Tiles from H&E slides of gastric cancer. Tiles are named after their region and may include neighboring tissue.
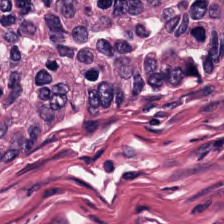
Tissue type: tumor epithelium.
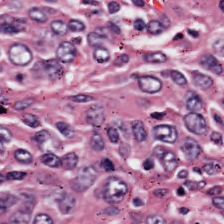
Tissue type: tumor epithelium.